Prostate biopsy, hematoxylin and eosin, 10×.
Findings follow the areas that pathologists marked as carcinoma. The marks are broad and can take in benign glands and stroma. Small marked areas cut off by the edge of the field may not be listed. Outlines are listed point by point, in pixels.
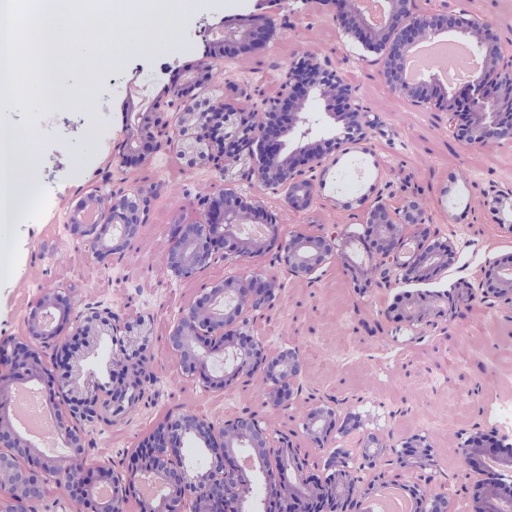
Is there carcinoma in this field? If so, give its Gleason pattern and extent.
Yes: adenocarcinoma, Gleason pattern 3.
Pattern 3 in nearly all of the tissue.
Pattern 3:
228,11 44,229 0,354 0,511 511,511 484,428 511,401 511,0